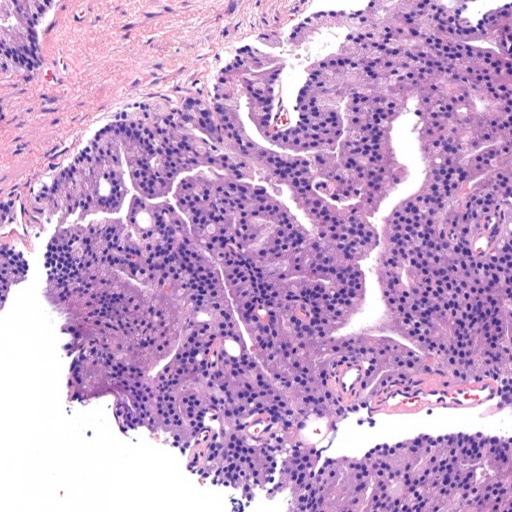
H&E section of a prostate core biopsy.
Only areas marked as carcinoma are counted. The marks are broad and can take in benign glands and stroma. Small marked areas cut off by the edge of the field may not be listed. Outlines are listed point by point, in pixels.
Diagnosis: adenocarcinoma
Gleason pattern 4: about 80% of the tissue
Cribriform pattern: absent.
Pattern 4:
(0, 0) (0, 62) (17, 69) (8, 72) (47, 75) (51, 62) (39, 43) (39, 33) (48, 13) (61, 0)
(471, 0) (306, 18) (238, 53) (215, 99) (109, 123) (59, 163) (43, 220) (67, 406) (113, 402) (245, 505) (276, 496) (315, 418) (511, 407) (511, 61) (473, 44)
(511, 438) (428, 434) (332, 456) (317, 469) (312, 511) (511, 511)